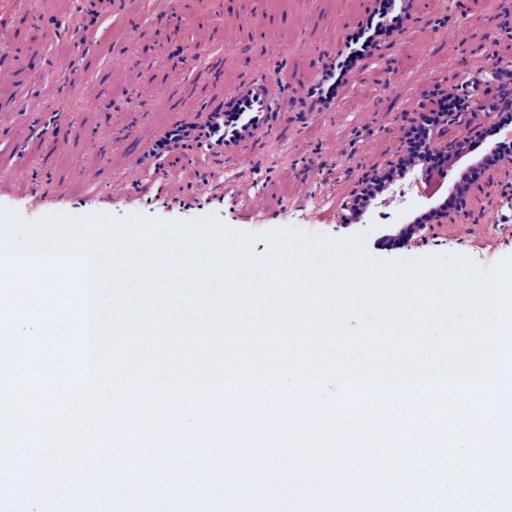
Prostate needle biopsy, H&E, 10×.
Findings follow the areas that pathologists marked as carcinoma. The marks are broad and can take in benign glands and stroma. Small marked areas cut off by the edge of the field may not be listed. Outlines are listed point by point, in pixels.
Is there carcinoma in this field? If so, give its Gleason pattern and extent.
No carcinoma. Benign prostate.